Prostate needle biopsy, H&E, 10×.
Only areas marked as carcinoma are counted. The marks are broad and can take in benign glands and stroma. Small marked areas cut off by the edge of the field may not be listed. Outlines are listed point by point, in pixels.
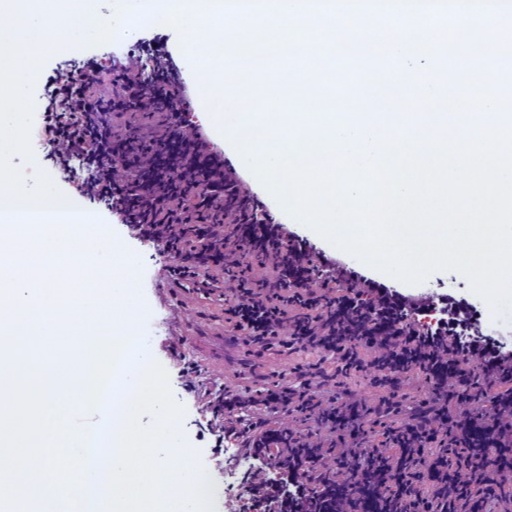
Adenocarcinoma of the prostate, Gleason pattern 5 in nearly all of the tissue.
Pattern 5:
53,64 36,130 62,182 157,264 158,343 224,511 511,511 511,329 279,218 208,133 171,34